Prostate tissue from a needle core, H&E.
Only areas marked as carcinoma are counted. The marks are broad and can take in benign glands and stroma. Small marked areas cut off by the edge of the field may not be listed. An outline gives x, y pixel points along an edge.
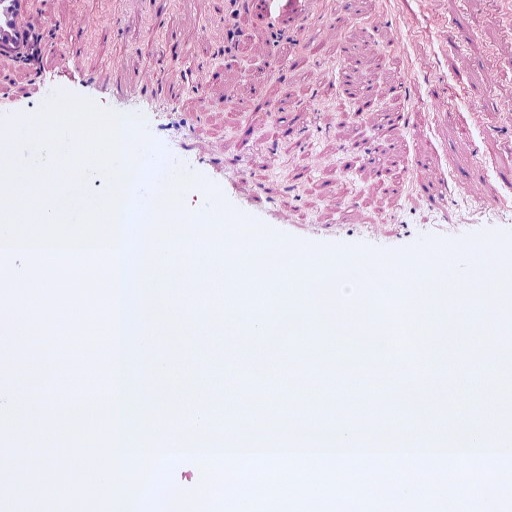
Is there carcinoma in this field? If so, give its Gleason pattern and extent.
Benign prostatic tissue; no carcinoma.